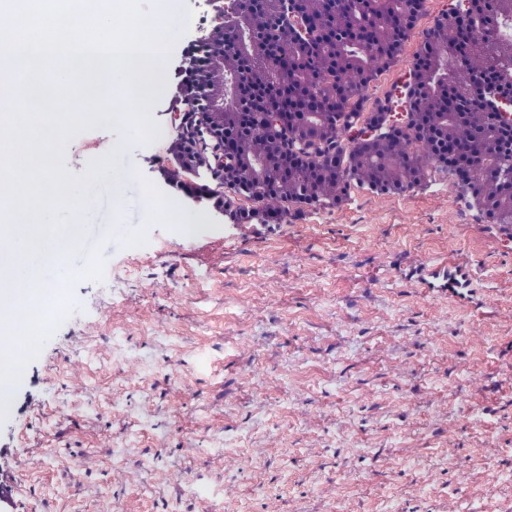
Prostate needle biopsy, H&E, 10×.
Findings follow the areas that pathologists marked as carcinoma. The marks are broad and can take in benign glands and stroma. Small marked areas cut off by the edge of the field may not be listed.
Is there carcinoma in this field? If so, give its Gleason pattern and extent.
Yes: prostatic adenocarcinoma, Gleason pattern 4.
Pattern 4 in about 30% of the tissue.
Cribriform glands are present.